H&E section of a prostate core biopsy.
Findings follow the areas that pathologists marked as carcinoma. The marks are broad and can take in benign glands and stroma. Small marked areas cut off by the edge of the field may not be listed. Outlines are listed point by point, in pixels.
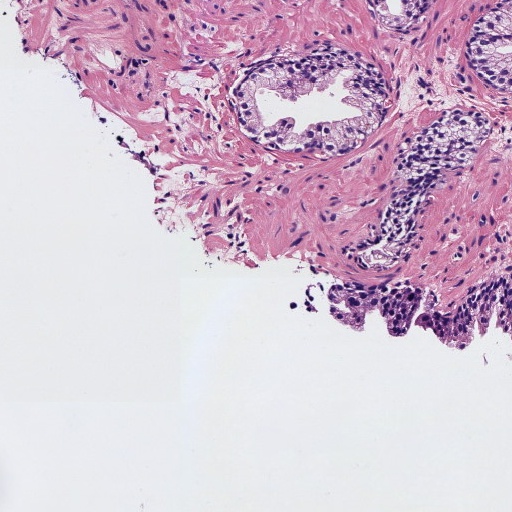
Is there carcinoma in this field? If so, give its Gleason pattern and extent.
No carcinoma. Benign prostate.